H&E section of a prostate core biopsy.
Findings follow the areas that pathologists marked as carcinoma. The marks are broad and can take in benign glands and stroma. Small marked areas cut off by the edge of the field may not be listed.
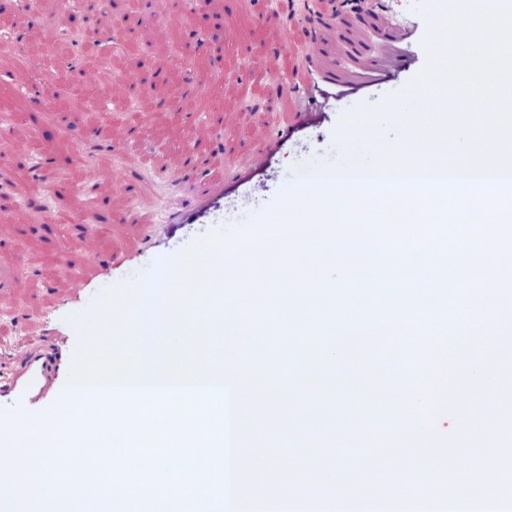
No carcinoma. Benign prostate.